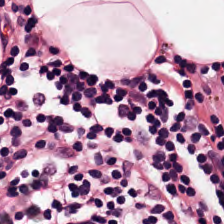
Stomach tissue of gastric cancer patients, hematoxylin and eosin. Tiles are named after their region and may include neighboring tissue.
Tissue class: lymphocyte aggregate.